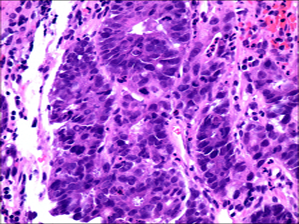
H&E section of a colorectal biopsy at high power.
This is adenocarcinoma.